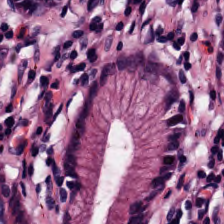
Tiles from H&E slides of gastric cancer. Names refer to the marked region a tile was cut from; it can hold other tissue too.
Normal mucosa.
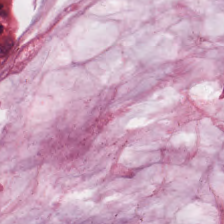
Mucus.
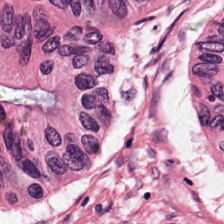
Tumor epithelium.
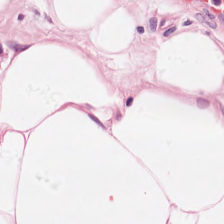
Adipose tissue.
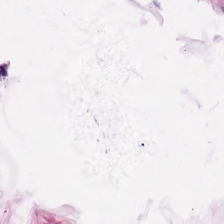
Mucus.
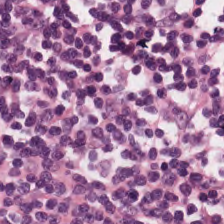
Lymphocyte aggregate.
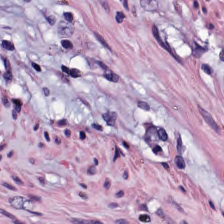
Stroma.
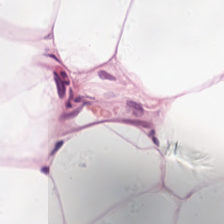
Adipose tissue.